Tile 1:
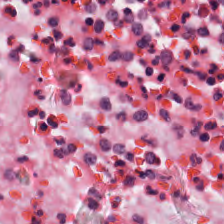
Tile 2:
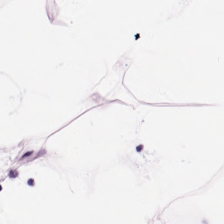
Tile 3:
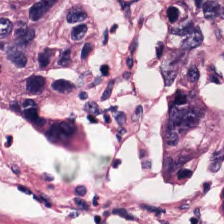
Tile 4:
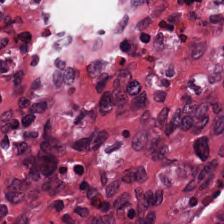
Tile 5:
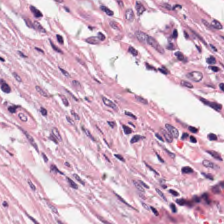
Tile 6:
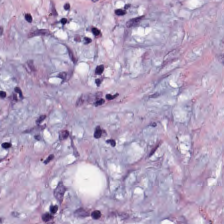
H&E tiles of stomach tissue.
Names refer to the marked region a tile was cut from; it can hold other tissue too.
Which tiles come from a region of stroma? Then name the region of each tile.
Tile 5.
Tile 1: debris.
Tile 2: adipose tissue.
Tile 3: tumor epithelium.
Tile 4: tumor epithelium.
Tile 5: stroma.
Tile 6: mucin.